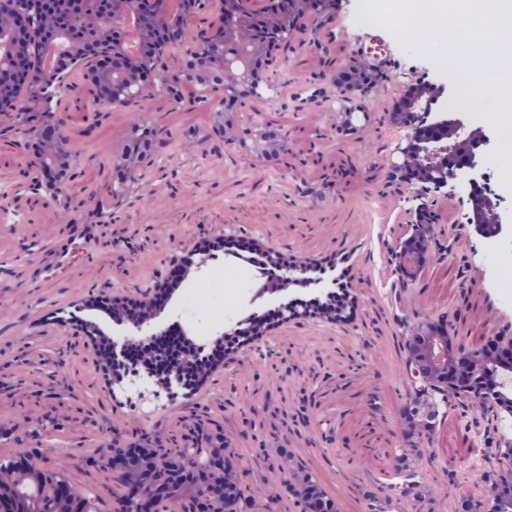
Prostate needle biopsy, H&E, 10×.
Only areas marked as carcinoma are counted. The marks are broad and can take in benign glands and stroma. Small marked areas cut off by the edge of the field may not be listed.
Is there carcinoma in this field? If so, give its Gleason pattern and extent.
Yes: prostatic adenocarcinoma, Gleason pattern 4.
Pattern 4 in about 40% of the tissue.
There is a cribriform component.